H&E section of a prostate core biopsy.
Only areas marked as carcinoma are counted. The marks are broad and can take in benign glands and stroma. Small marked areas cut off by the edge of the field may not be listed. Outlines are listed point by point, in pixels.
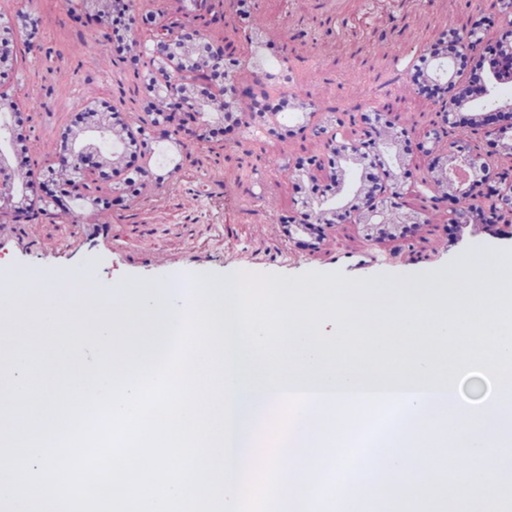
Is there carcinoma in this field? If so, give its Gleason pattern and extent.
Yes: adenocarcinoma, Gleason pattern 4.
Pattern 4 in about 60% of the tissue.
Pattern 4:
0,0 0,232 60,219 90,223 127,209 203,148 277,150 295,140 307,149 285,167 287,210 276,238 325,249 332,226 353,231 361,247 392,243 433,221 426,205 436,211 470,196 511,232 511,97 493,99 494,86 511,86 511,0 452,23 420,50 408,87 438,111 437,123 409,127 370,101 350,122 357,140 345,137 336,103 303,92 256,13 261,0 63,0 78,29 110,33 116,65 148,101 136,110 118,94 94,92 67,112 43,163 36,159 41,123 22,92 19,40 28,62 36,54 40,1 18,0 11,20 10,0